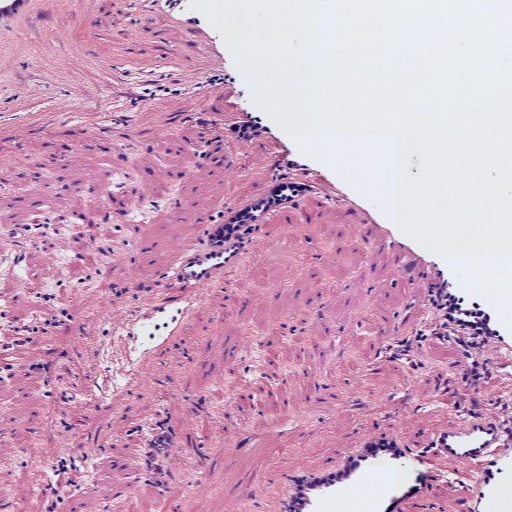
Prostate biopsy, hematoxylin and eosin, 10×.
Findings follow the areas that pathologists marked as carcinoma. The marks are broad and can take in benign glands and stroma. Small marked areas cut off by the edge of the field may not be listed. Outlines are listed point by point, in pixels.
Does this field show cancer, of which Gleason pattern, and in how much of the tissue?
No carcinoma. Benign prostate.